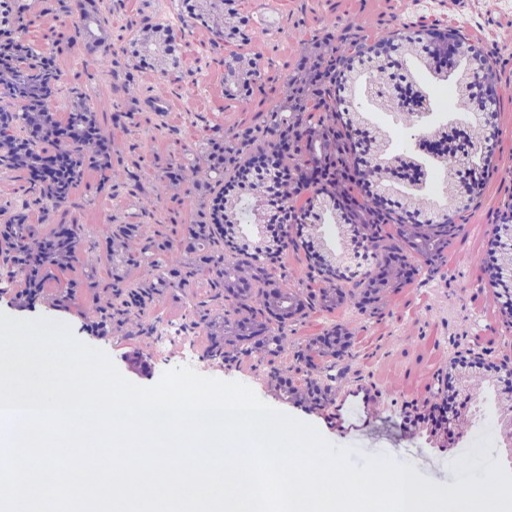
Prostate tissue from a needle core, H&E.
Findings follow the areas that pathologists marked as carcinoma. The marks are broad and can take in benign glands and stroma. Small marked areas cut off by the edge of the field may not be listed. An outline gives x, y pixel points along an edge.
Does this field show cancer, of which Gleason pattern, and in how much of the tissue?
Yes: adenocarcinoma of the prostate, Gleason pattern 4.
Pattern 4 in about 50% of the tissue.
No cribriform glands.
Pattern 4:
47,0 46,60 70,75 74,110 60,119 38,100 0,105 0,293 13,274 19,279 9,307 32,311 54,283 50,312 74,319 92,342 109,338 121,349 168,338 177,326 201,336 208,373 262,354 272,374 266,395 300,413 329,409 357,362 338,354 405,290 411,267 420,285 449,259 449,234 415,228 386,244 364,285 334,290 310,279 300,298 280,260 260,269 227,252 205,216 227,169 258,143 280,141 289,164 302,157 327,170 341,160 328,122 306,112 324,61 296,56 273,67 266,57 289,44 282,4